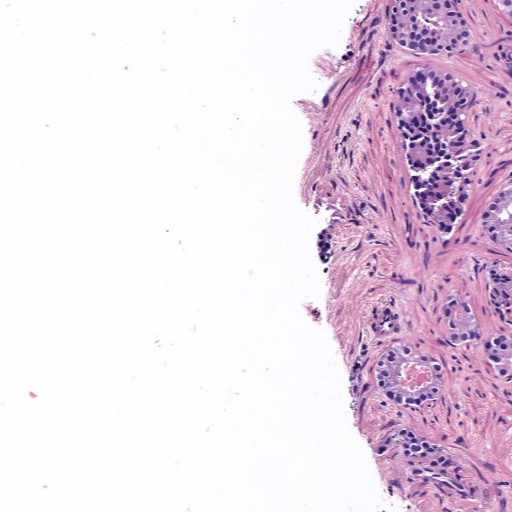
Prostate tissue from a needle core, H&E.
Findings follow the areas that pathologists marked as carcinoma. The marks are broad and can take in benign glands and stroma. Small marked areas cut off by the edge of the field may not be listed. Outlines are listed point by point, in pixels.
Diagnosis: adenocarcinoma of the prostate
Gleason pattern 4: about 5% of the tissue
Cribriform pattern: absent.
Pattern 4:
511,266 489,273 483,290 485,305 499,327 485,336 479,356 484,374 501,389 511,389
495,190 483,200 479,210 479,219 483,232 491,244 511,250 511,184